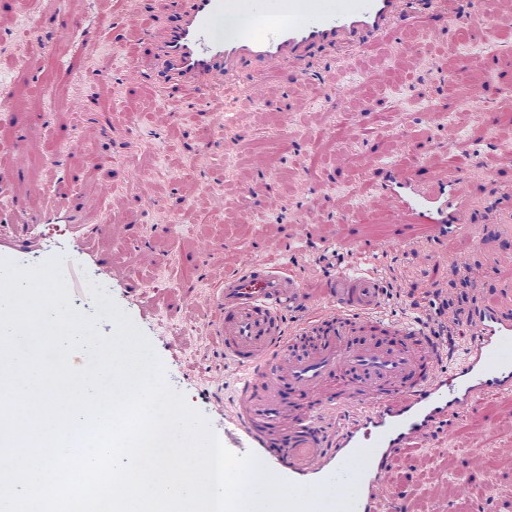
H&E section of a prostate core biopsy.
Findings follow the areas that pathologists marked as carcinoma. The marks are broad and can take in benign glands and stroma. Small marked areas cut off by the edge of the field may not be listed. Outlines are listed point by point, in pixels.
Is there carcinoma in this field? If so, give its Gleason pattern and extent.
No carcinoma. Benign prostate.